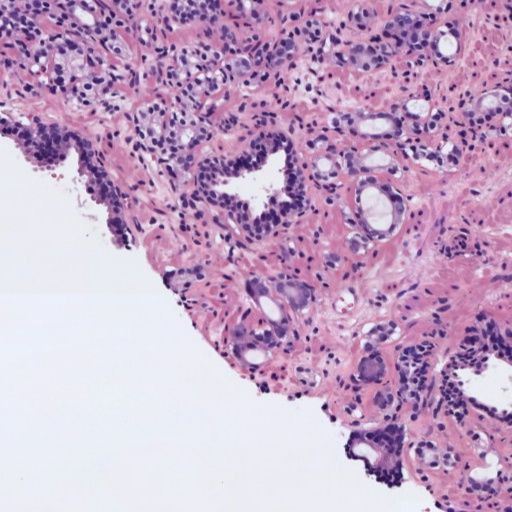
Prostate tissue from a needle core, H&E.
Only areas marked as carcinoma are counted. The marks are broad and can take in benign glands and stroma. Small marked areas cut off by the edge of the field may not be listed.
Adenocarcinoma, Gleason pattern 4 in about 25% and pattern 3 in under 5% of the tissue.
Cribriform pattern: absent.